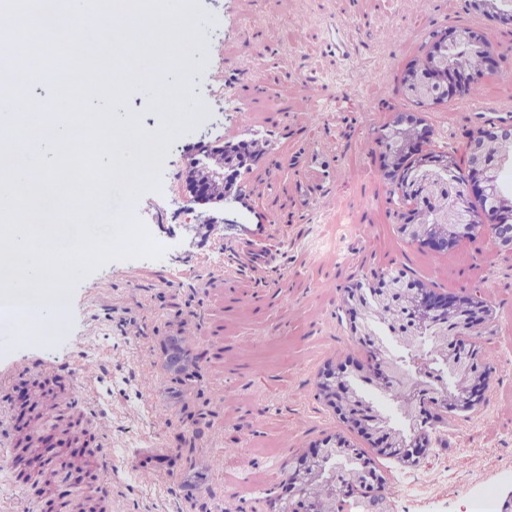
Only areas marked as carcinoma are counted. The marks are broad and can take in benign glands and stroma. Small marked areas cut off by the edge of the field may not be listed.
H&E section of a prostate core biopsy.
Prostatic adenocarcinoma, Gleason pattern 3 in about 35% of the tissue.